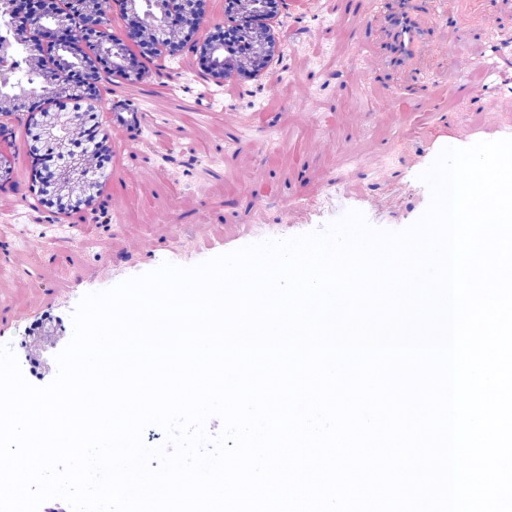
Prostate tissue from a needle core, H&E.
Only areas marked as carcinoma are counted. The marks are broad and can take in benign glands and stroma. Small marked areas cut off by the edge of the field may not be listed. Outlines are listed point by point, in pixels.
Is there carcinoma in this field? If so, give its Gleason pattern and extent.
Yes: prostatic adenocarcinoma, Gleason pattern 3.
Pattern 3 in about 35% of the tissue.
Pattern 3:
0,199 40,225 120,223 137,145 160,129 152,80 180,58 222,84 275,81 313,55 305,9 331,0 0,0